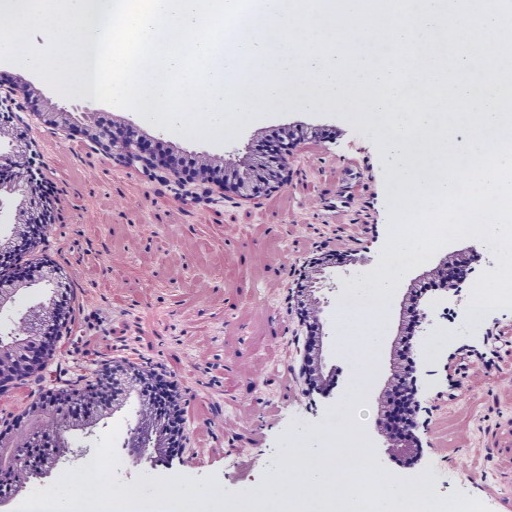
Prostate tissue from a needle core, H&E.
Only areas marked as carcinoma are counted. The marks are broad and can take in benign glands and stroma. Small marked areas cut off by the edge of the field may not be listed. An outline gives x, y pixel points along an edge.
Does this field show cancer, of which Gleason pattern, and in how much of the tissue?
Benign prostatic tissue; no carcinoma.